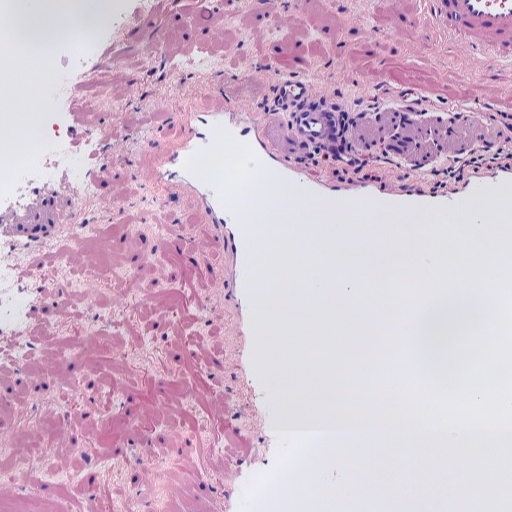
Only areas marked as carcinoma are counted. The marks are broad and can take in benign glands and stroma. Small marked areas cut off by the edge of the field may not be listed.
Prostate needle biopsy, H&E, 10×.
Benign prostatic tissue; no carcinoma.